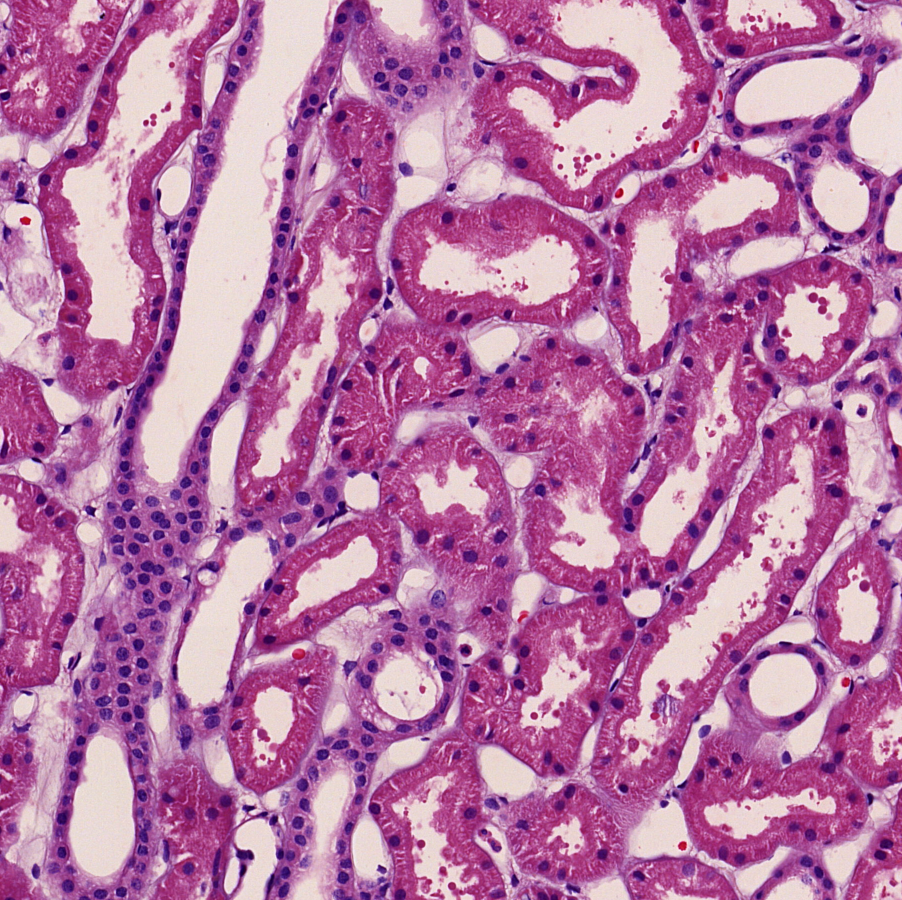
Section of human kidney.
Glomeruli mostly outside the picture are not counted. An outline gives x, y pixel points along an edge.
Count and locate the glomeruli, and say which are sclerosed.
This field holds no glomerulus.